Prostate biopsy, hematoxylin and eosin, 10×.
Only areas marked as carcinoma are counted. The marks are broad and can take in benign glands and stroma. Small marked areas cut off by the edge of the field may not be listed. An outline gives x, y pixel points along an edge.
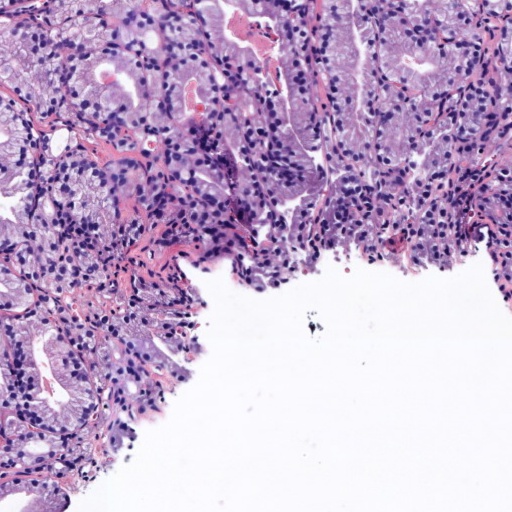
Adenocarcinoma, Gleason pattern 4 in nearly all of the tissue.
Cribriform pattern: absent.
Pattern 4:
0,13 0,90 58,124 0,98 0,504 42,511 166,366 168,239 187,257 244,242 259,266 292,270 444,224 482,236 511,274 511,0